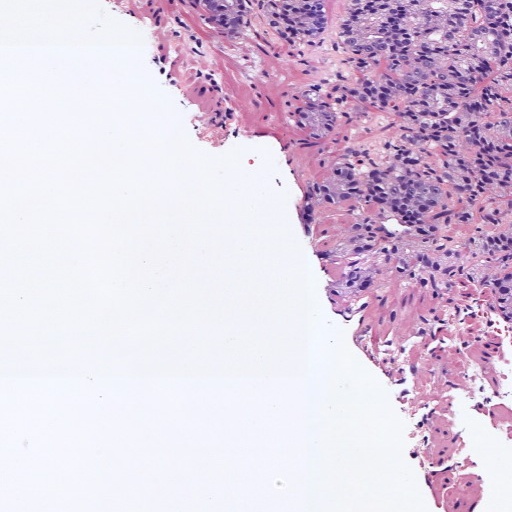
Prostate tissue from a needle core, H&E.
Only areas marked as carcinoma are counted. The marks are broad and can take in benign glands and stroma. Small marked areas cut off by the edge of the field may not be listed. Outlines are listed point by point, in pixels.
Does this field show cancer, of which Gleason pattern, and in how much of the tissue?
Yes: adenocarcinoma, Gleason pattern 4.
Pattern 4 in nearly all of the tissue.
Cribriform pattern: absent.
Pattern 4:
(103, 0) (148, 26) (201, 144) (275, 142) (321, 285) (464, 435) (458, 400) (511, 442) (511, 0)